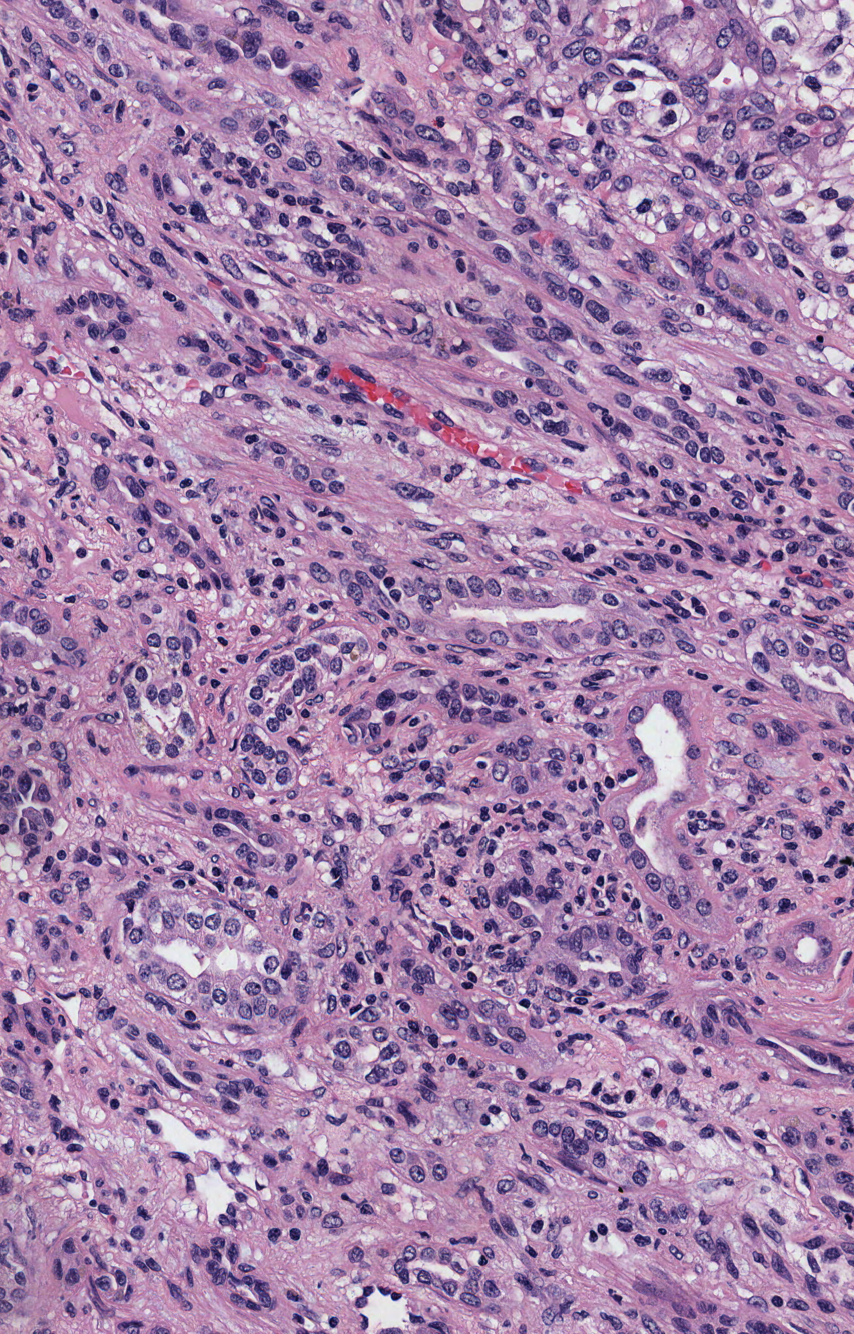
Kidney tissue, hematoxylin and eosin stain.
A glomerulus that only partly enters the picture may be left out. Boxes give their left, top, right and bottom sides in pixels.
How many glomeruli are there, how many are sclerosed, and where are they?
This field holds no glomerulus.